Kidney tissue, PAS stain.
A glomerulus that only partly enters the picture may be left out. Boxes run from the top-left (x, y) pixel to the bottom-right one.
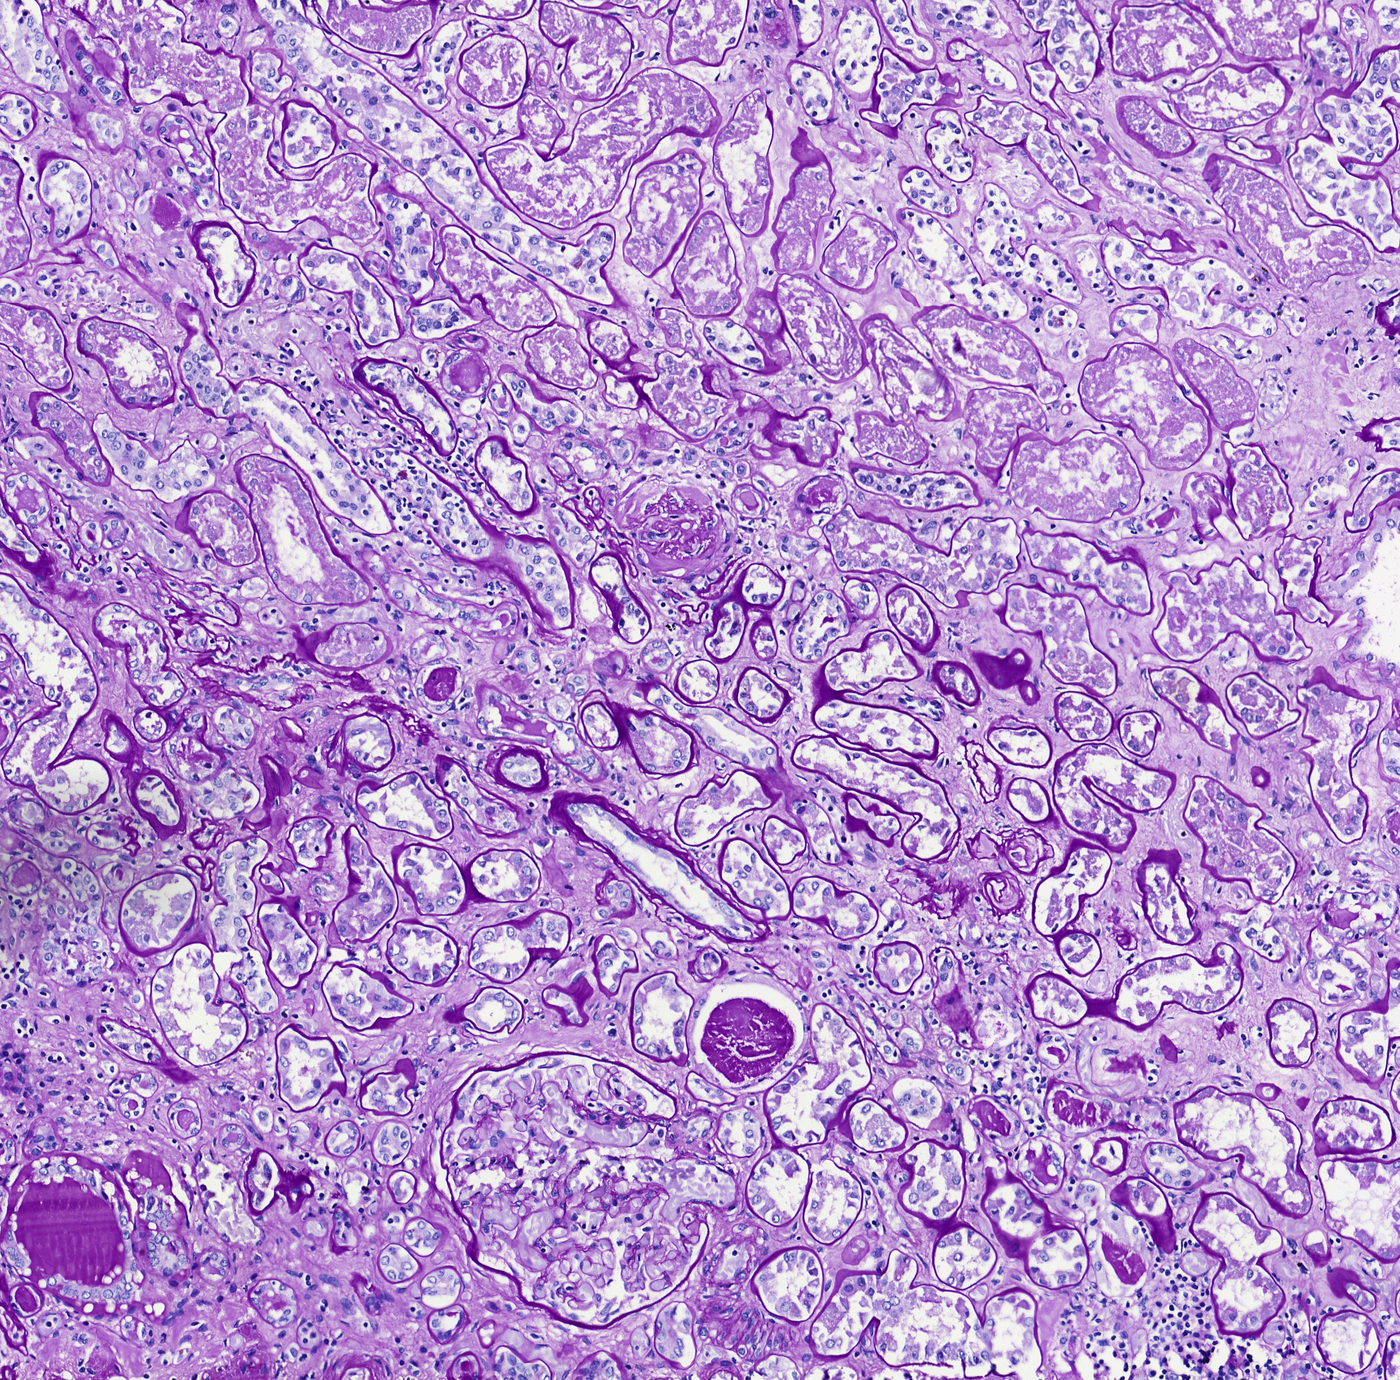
Non-sclerosed glomerulus: (426, 1040) to (722, 1319)
Non-sclerosed glomerulus: (620, 476) to (742, 576)
2 glomeruli, none sclerotic.